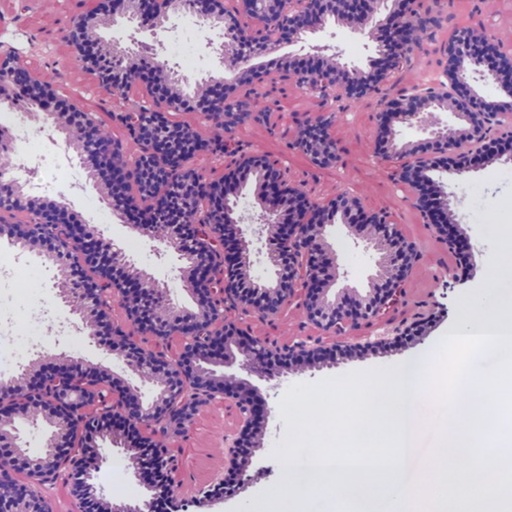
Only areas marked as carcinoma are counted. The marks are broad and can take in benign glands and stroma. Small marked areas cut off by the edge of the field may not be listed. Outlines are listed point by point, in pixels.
Prostate tissue from a needle core, H&E.
Benign prostatic tissue; no carcinoma.